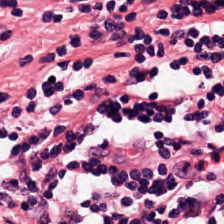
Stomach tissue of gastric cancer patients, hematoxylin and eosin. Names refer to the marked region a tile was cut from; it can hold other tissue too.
Tissue class: lymphocyte aggregate.
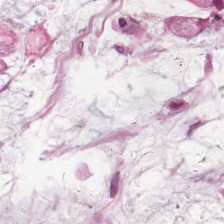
Tissue class: mucin.
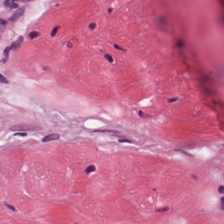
Tissue class: smooth muscle.
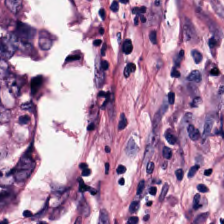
Tissue class: tumor epithelium.
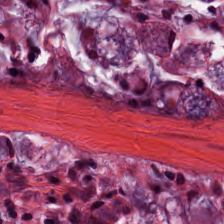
Tissue class: tumor epithelium.
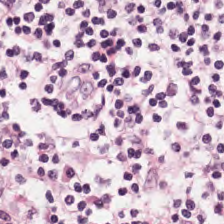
Tissue class: lymphocyte aggregate.